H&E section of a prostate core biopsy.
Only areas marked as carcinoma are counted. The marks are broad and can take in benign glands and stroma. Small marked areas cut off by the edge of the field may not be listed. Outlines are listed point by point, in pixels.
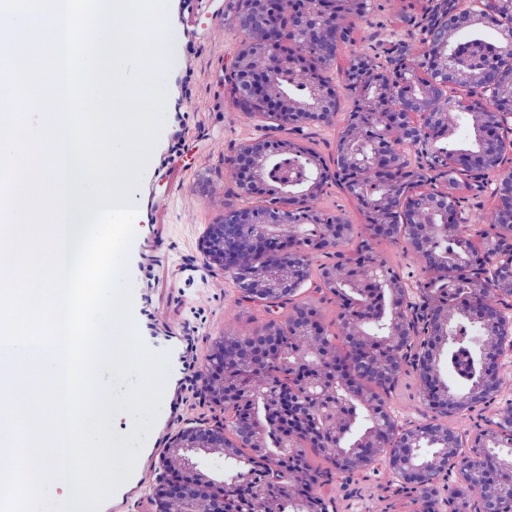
Diagnosis: adenocarcinoma
Gleason pattern 3: about 85% of the tissue
Pattern 3:
242,0 215,92 259,130 199,256 279,312 215,344 219,399 138,511 511,511 511,0